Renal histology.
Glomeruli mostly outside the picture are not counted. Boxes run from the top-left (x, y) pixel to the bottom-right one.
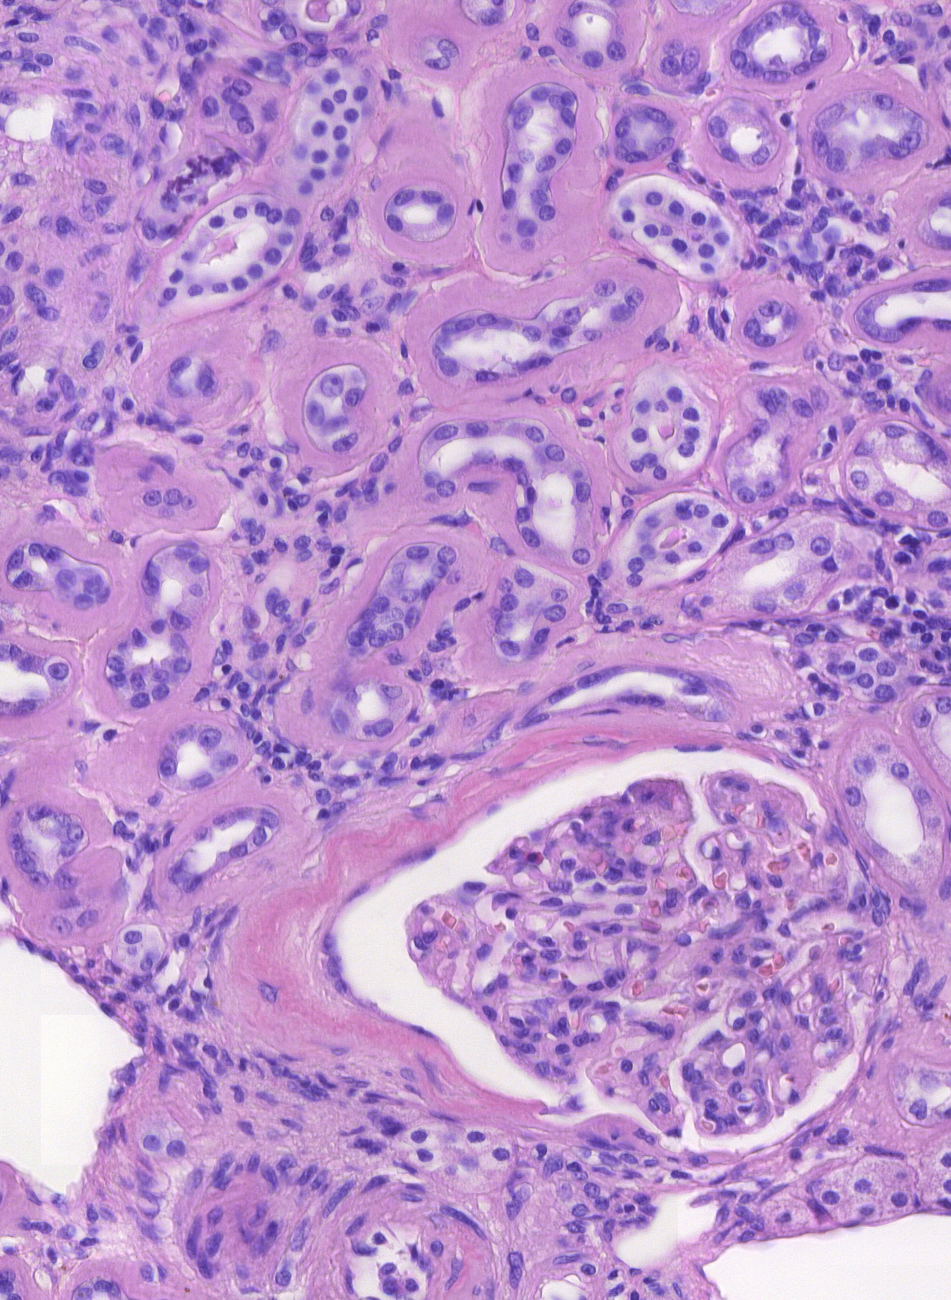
Non-sclerosed glomerulus: (246, 714) to (898, 1162)
One non-sclerosed glomerulus.